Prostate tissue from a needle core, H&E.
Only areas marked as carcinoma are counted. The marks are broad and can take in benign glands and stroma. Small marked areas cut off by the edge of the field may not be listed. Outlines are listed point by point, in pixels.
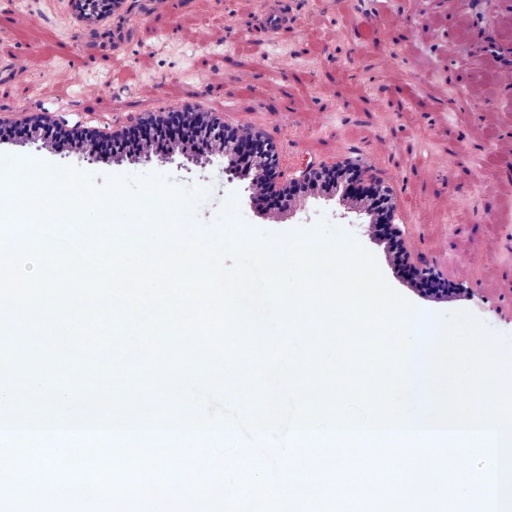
Benign prostatic tissue; no carcinoma.